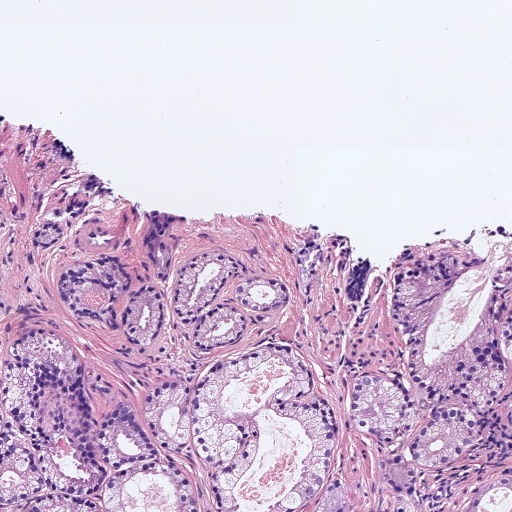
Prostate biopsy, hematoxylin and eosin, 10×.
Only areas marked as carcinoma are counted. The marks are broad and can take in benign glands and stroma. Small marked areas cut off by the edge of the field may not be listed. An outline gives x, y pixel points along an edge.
Prostatic adenocarcinoma, Gleason pattern 3 in about 35% of the tissue.
Pattern 3:
289,296 229,250 202,255 174,285 135,291 137,272 113,256 66,264 55,285 85,334 103,486 92,499 31,490 4,511 309,506 337,467 334,408 290,333